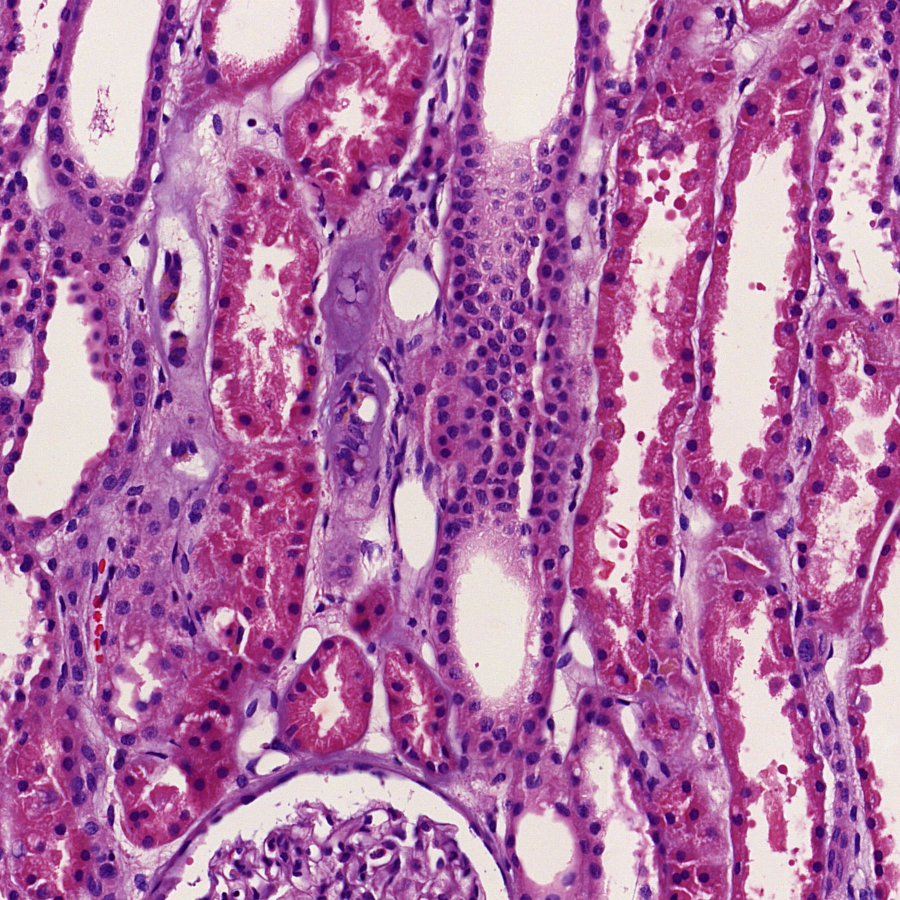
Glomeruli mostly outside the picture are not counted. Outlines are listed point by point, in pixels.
Renal histology.
Non-sclerosed glomerulus: 518,896 502,830 394,749 274,776 169,842 144,899 (cut by the edge)
One non-sclerosed glomerulus.